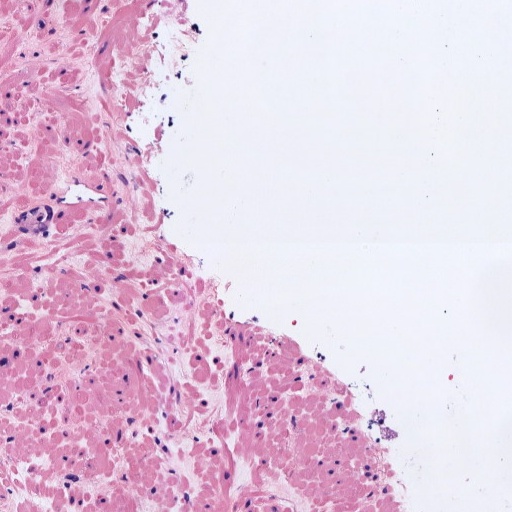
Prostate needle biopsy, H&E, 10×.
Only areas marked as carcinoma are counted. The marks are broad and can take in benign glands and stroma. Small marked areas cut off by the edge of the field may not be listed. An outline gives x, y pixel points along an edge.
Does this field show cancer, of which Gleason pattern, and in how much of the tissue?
No carcinoma. Benign prostate.